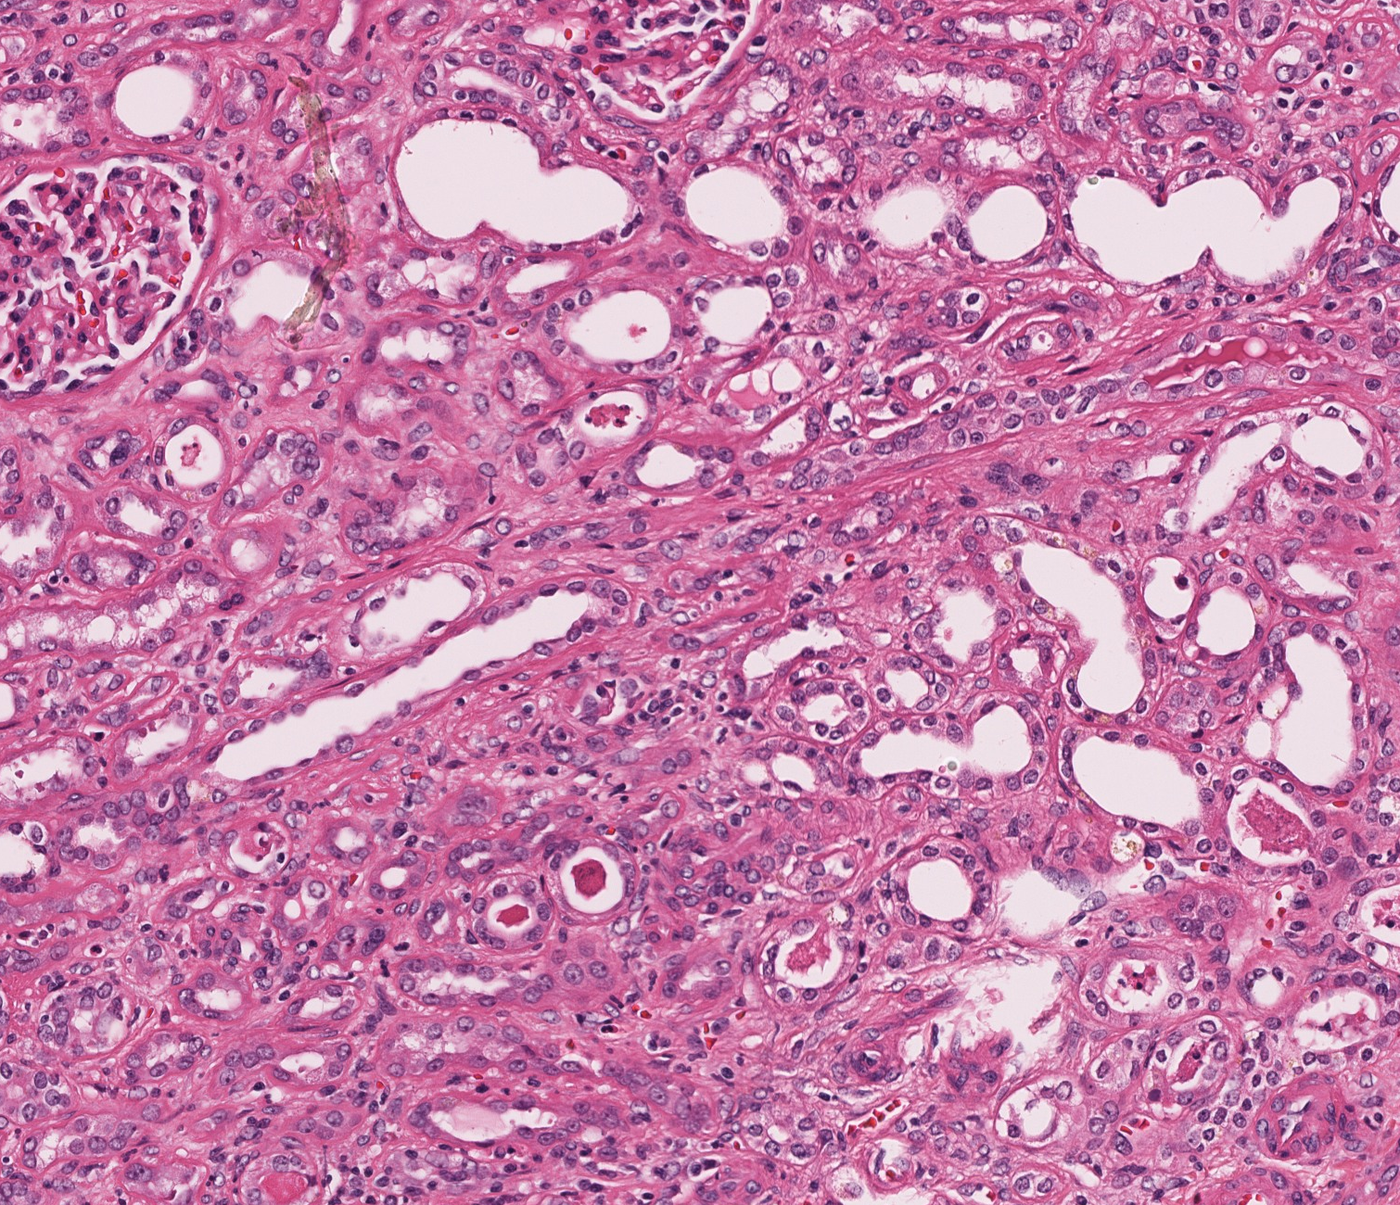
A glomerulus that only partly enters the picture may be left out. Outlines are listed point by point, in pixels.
Section of human kidney stained with hematoxylin and eosin.
2 glomeruli, none sclerotic.
Non-sclerosed:
- 173,148 0,181 0,414 81,410 155,362 211,295 233,211 (cut by the edge)
- 517,18 566,90 645,131 723,88 765,12 761,0 522,0 (cut by the edge)